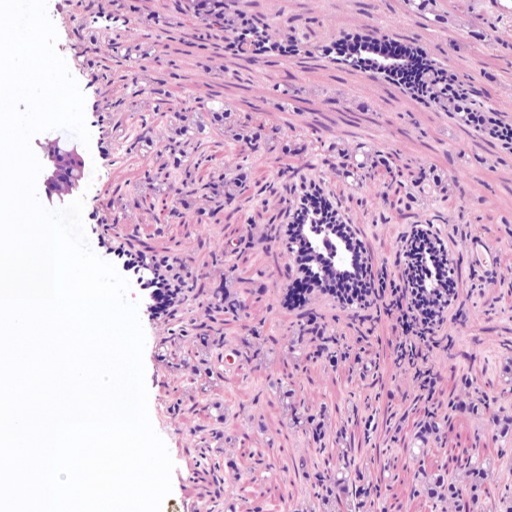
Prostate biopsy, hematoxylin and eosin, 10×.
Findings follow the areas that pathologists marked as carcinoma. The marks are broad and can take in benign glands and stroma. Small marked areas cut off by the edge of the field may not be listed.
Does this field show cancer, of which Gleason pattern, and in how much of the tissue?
Yes: adenocarcinoma, Gleason pattern 5.
Pattern 5 in about 30% of the tissue.